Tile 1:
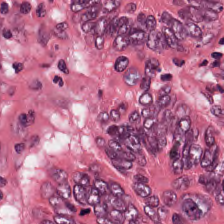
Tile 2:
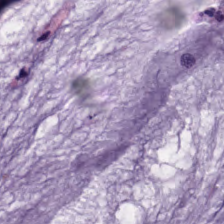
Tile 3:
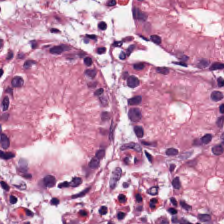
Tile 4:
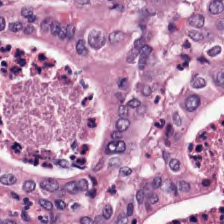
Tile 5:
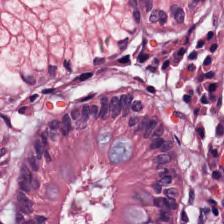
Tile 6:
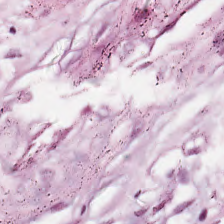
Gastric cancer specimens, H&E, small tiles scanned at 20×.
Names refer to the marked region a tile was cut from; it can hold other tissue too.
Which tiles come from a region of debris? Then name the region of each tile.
None of them.
Tile 1: tumor epithelium.
Tile 2: mucin.
Tile 3: normal gastric mucosa.
Tile 4: tumor epithelium.
Tile 5: normal gastric mucosa.
Tile 6: mucin.